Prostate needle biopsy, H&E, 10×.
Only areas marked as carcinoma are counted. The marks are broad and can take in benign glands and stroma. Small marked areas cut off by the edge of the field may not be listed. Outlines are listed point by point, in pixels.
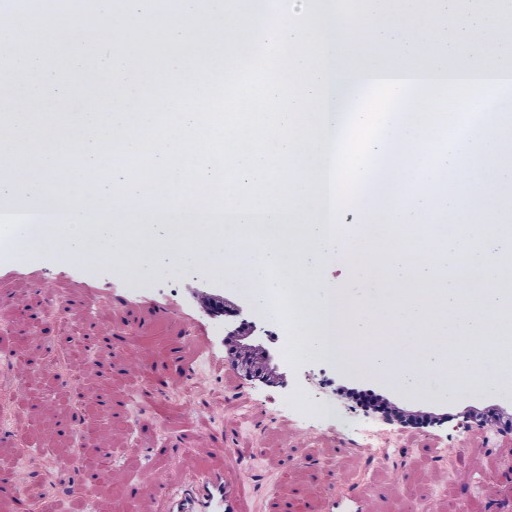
No carcinoma. Benign prostate.